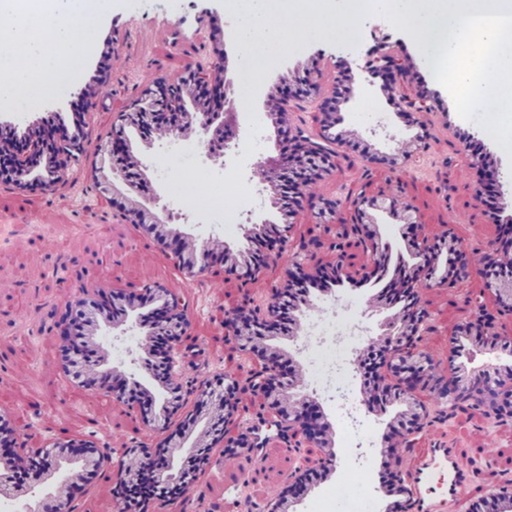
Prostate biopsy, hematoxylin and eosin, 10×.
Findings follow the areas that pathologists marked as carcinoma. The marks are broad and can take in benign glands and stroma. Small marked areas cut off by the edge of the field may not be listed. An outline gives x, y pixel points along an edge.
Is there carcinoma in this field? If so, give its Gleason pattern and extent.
Benign prostatic tissue; no carcinoma.